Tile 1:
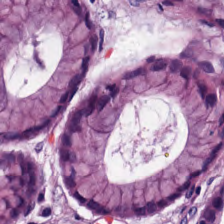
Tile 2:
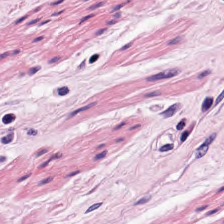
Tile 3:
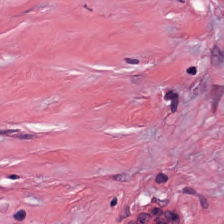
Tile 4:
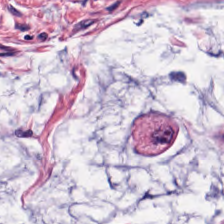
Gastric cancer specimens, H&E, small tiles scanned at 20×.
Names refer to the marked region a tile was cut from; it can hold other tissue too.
Tile 1: normal gastric mucosa.
Tile 2: smooth muscle.
Tile 3: stroma.
Tile 4: mucin.